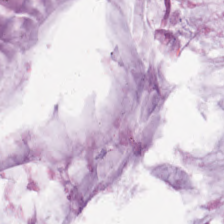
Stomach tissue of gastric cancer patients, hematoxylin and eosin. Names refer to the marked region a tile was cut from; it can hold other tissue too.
Mucus.
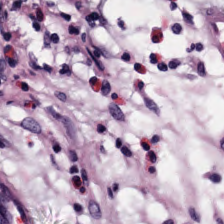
Stroma.
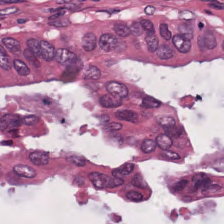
Tumor epithelium.
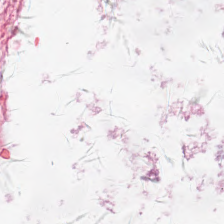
Mucus.
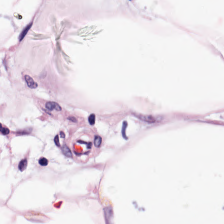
Adipose tissue.
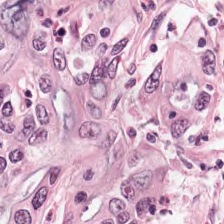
Tumor epithelium.
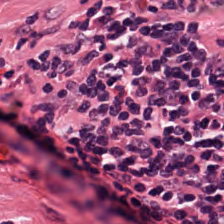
Lymphocyte aggregate.
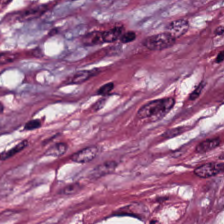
Stroma.